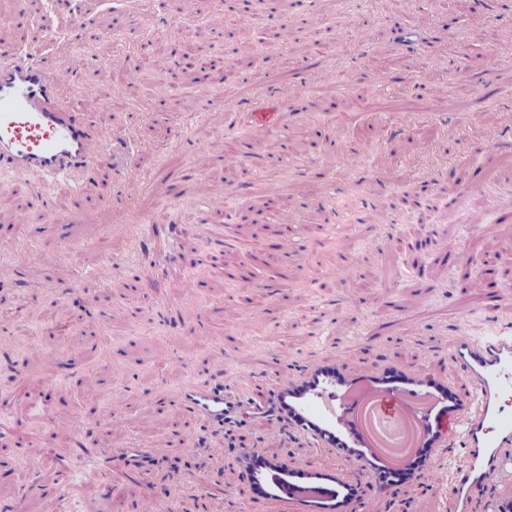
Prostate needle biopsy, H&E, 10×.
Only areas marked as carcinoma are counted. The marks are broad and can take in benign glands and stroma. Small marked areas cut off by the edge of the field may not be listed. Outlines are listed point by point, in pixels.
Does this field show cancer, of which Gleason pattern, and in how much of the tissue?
Yes: adenocarcinoma, Gleason pattern 4.
Pattern 4 in under 5% of the tissue.
Pattern 4:
511,443 503,447 492,464 488,480 490,494 481,503 481,511 511,511